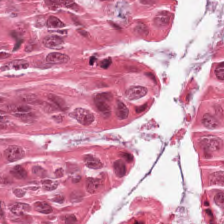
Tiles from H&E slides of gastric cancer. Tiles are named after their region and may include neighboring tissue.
Tissue type: tumor epithelium.
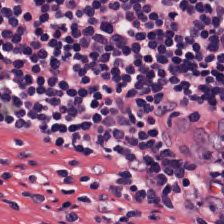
Tissue type: lymphocyte aggregate.
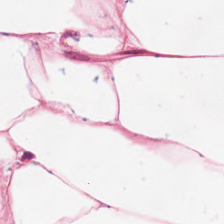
Tissue type: adipose tissue.
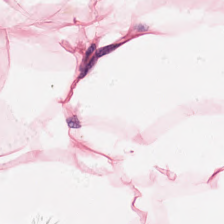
Tissue type: adipose tissue.
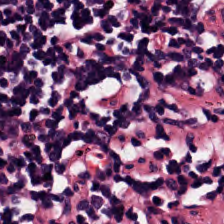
Tissue type: lymphocyte aggregate.
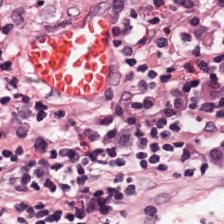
Tissue type: lymphocyte aggregate.